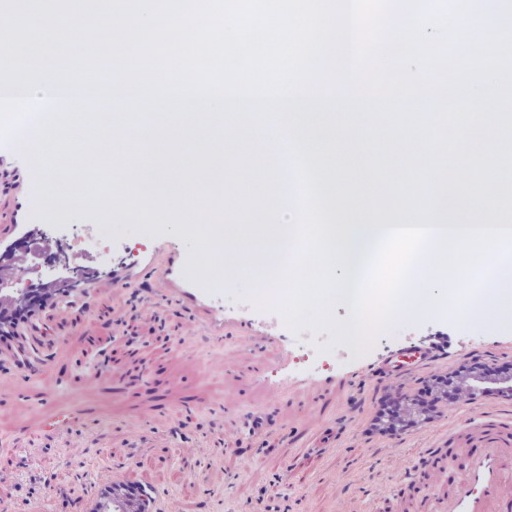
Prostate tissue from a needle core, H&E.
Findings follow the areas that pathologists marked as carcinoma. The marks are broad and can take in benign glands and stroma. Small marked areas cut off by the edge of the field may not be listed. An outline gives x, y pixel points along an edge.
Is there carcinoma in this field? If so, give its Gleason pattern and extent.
Yes: adenocarcinoma, Gleason pattern 3.
Pattern 3 in under 5% of the tissue.
Pattern 3:
88,511 151,511 155,504 154,490 146,484 115,482 96,494